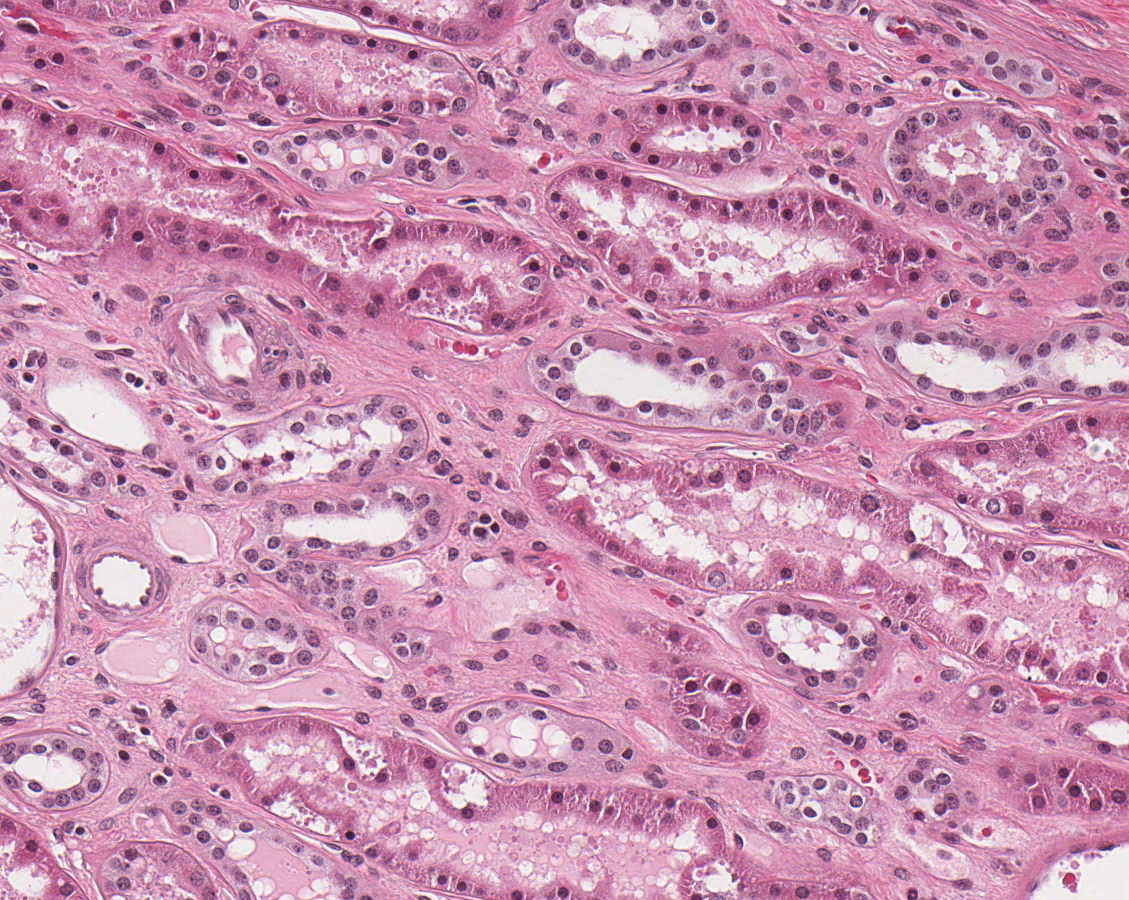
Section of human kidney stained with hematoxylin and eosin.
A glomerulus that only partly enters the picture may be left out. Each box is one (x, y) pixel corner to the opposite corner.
No whole glomerulus in this field.